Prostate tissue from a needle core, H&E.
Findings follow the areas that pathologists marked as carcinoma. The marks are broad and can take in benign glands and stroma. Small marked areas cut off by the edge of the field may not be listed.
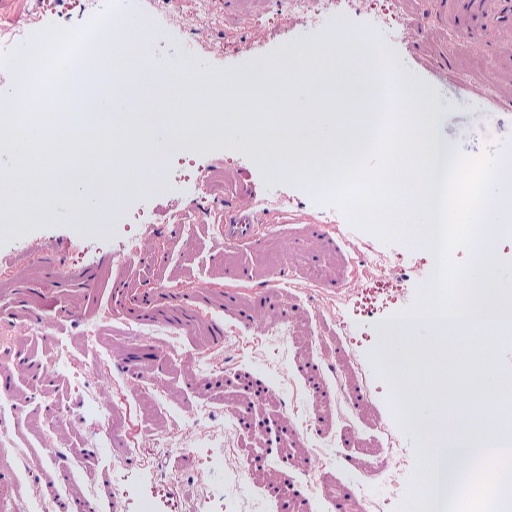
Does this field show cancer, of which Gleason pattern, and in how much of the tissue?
Benign prostatic tissue; no carcinoma.